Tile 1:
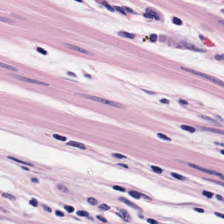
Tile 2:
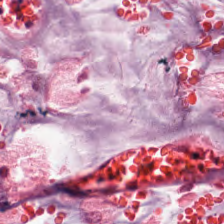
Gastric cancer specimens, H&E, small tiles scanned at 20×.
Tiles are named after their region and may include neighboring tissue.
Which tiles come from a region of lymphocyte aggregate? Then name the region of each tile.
None of them.
Tile 1: muscle.
Tile 2: mucus.